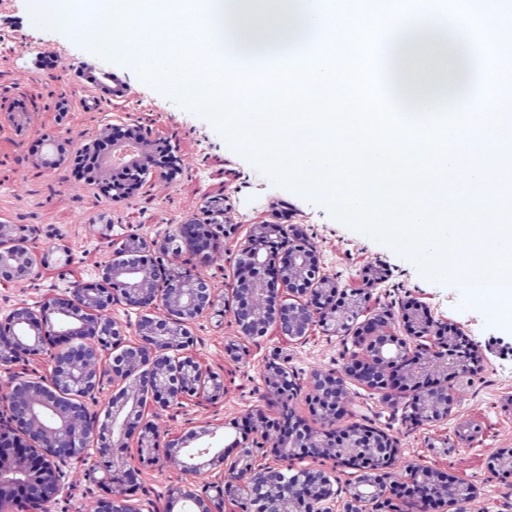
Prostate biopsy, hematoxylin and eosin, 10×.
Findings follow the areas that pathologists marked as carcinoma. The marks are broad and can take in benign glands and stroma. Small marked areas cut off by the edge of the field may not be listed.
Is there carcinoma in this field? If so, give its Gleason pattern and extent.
Yes: adenocarcinoma of the prostate, Gleason pattern 3.
Pattern 3 in about 25% of the tissue.